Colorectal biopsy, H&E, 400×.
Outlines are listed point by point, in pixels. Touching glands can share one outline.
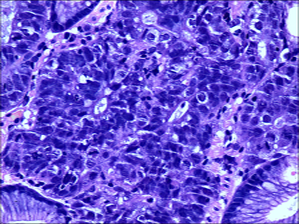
Impression: colorectal adenocarcinoma.
Tumor:
99,0 17,1 9,40 0,37 0,111 27,102 32,65 45,48 45,34 67,29
0,150 69,202 0,185 2,223 199,223 219,194 203,168 210,126 239,96 243,178 222,223 298,223 298,37 283,24 296,1 251,0 231,20 227,0 118,0 96,44 48,56 34,128 11,124